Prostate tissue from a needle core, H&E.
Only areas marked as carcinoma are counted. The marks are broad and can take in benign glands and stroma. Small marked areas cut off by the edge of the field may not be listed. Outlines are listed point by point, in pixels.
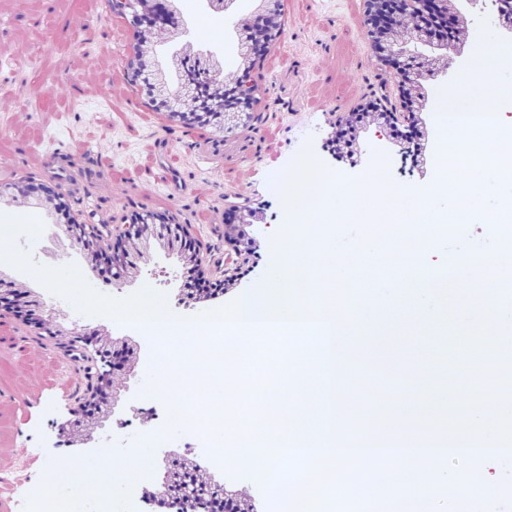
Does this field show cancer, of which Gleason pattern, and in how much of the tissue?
Benign prostatic tissue; no carcinoma.